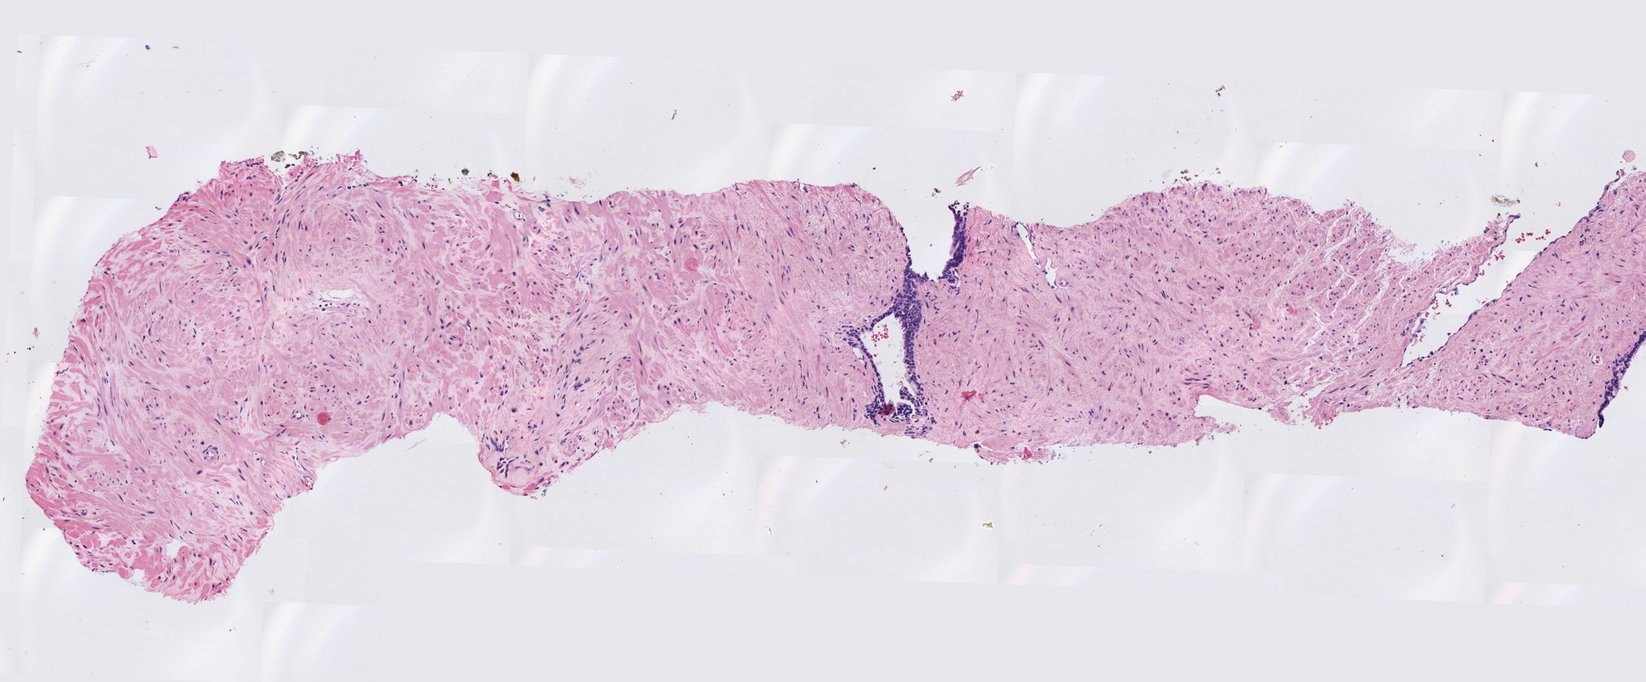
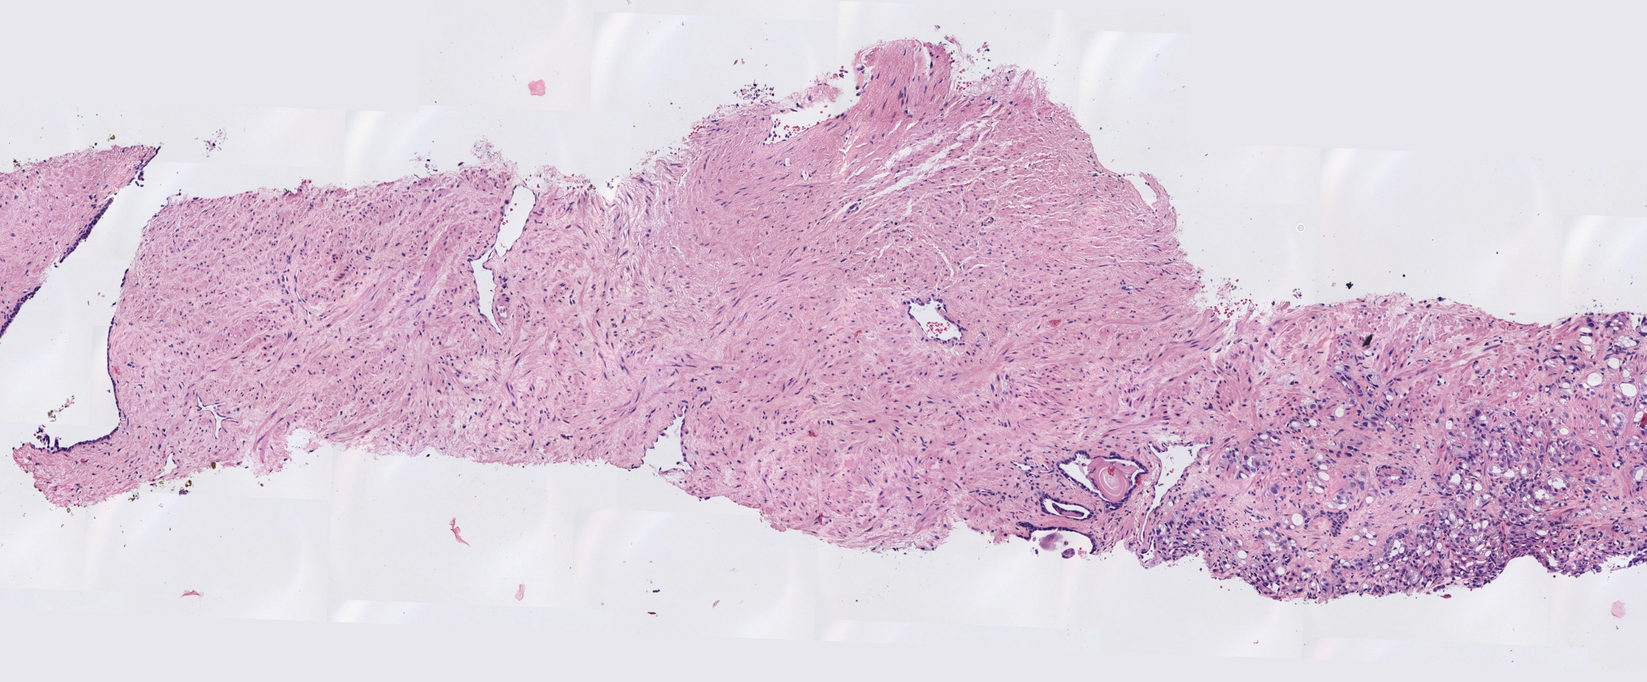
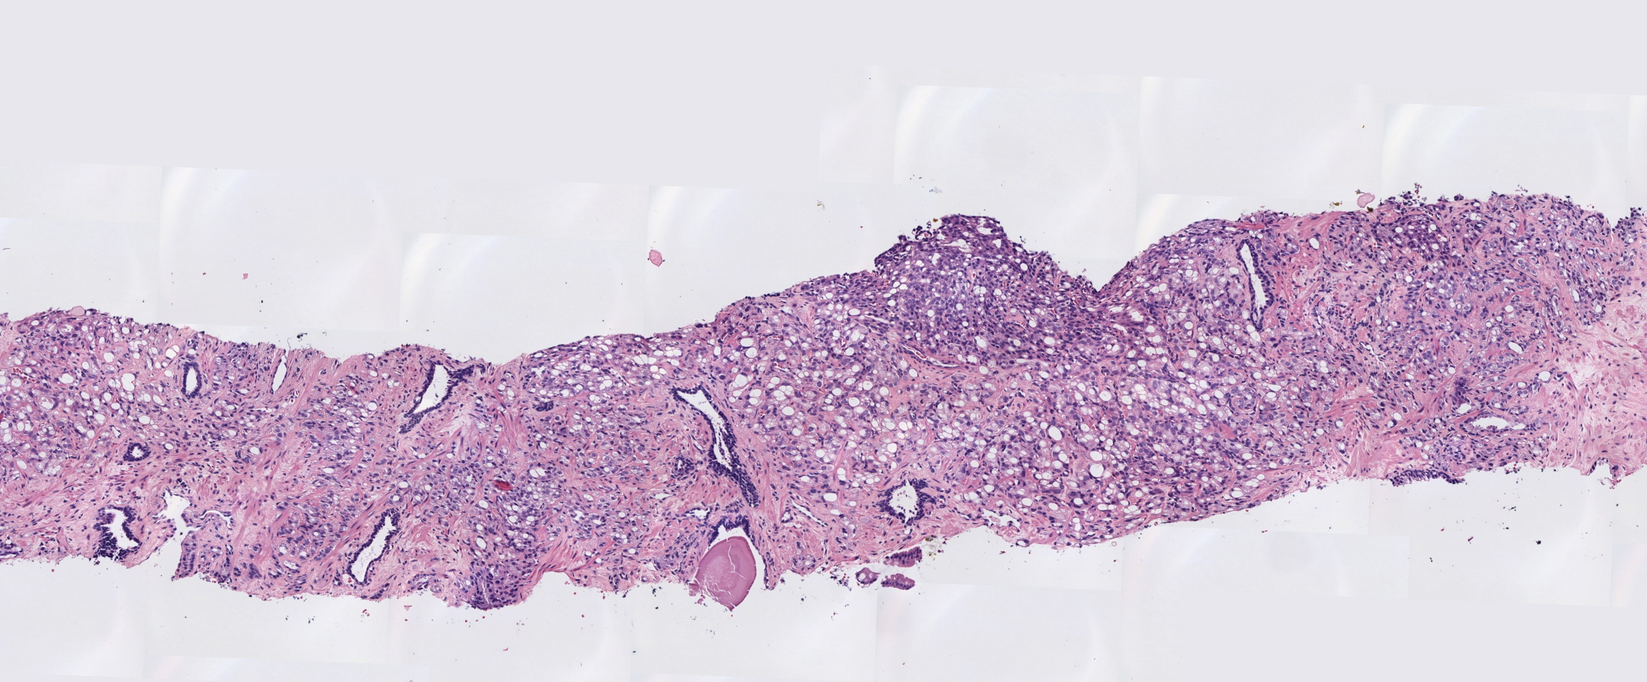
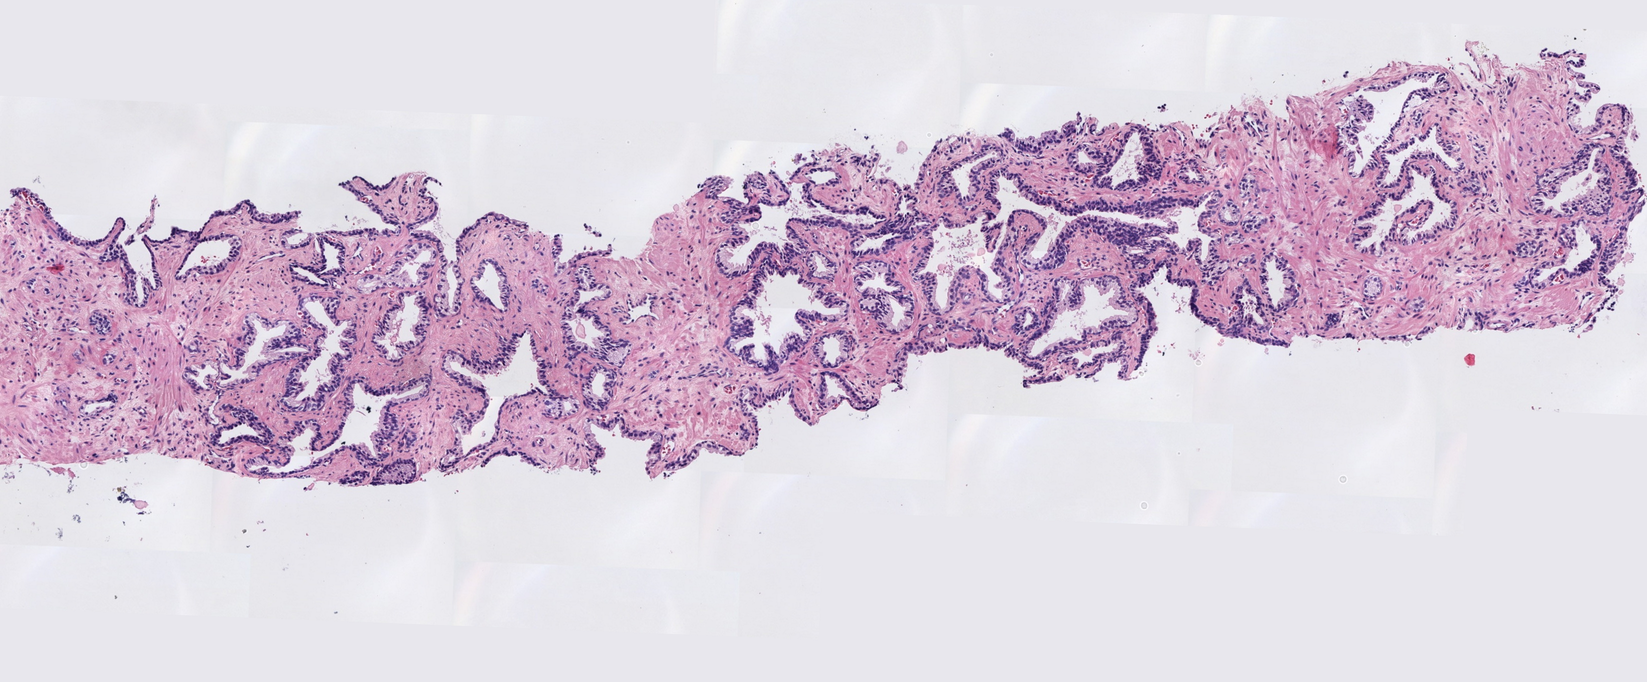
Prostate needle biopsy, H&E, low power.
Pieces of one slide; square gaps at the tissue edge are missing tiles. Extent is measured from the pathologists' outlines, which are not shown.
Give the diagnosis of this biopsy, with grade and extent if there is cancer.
Adenocarcinoma. The tumor in these pieces is Gleason pattern 4 and involves about 25% of the tissue.
The biopsy was reported as Gleason score 5+5=10, grade group 5.